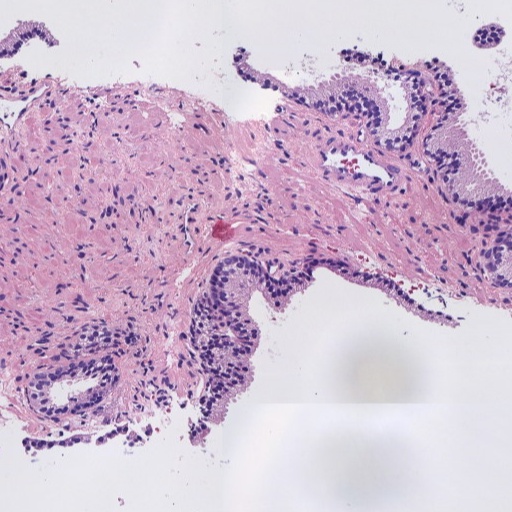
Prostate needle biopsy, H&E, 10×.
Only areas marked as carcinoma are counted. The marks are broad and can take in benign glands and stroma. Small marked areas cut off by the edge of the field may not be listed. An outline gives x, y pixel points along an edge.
Benign prostatic tissue; no carcinoma.